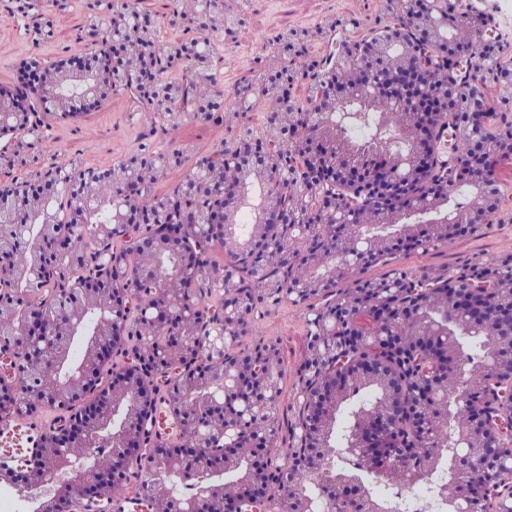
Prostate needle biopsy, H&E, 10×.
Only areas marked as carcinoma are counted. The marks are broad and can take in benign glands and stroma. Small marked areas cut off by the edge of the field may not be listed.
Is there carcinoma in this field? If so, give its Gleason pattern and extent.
Yes: adenocarcinoma of the prostate, Gleason pattern 4.
Pattern 4 in nearly all of the tissue.
Cribriform pattern: absent.